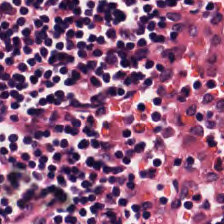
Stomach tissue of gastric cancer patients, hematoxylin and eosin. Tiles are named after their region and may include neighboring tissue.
Tissue type: lymphocyte aggregate.
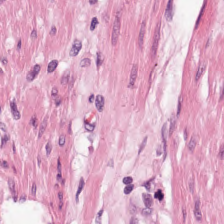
Tissue type: muscle.
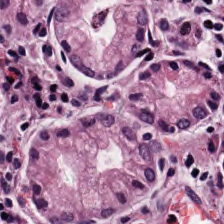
Tissue type: normal mucosa.
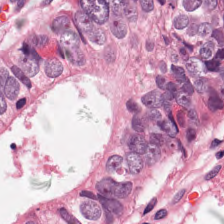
Tissue type: tumor epithelium.